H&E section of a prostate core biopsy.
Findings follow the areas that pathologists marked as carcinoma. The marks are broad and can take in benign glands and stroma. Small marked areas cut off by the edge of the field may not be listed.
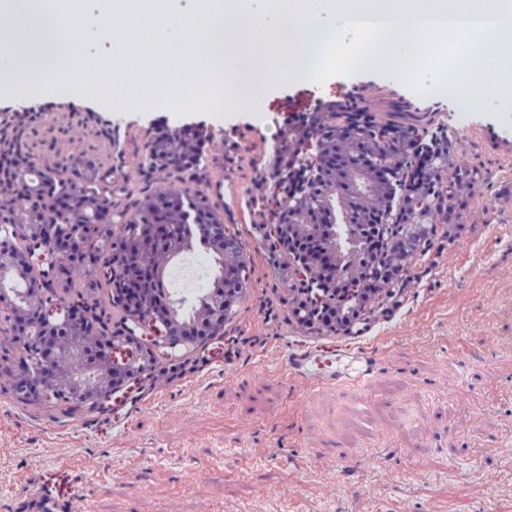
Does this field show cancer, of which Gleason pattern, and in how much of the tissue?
Yes: adenocarcinoma of the prostate, Gleason pattern 4.
Pattern 4 in about 55% of the tissue.
No cribriform glands.